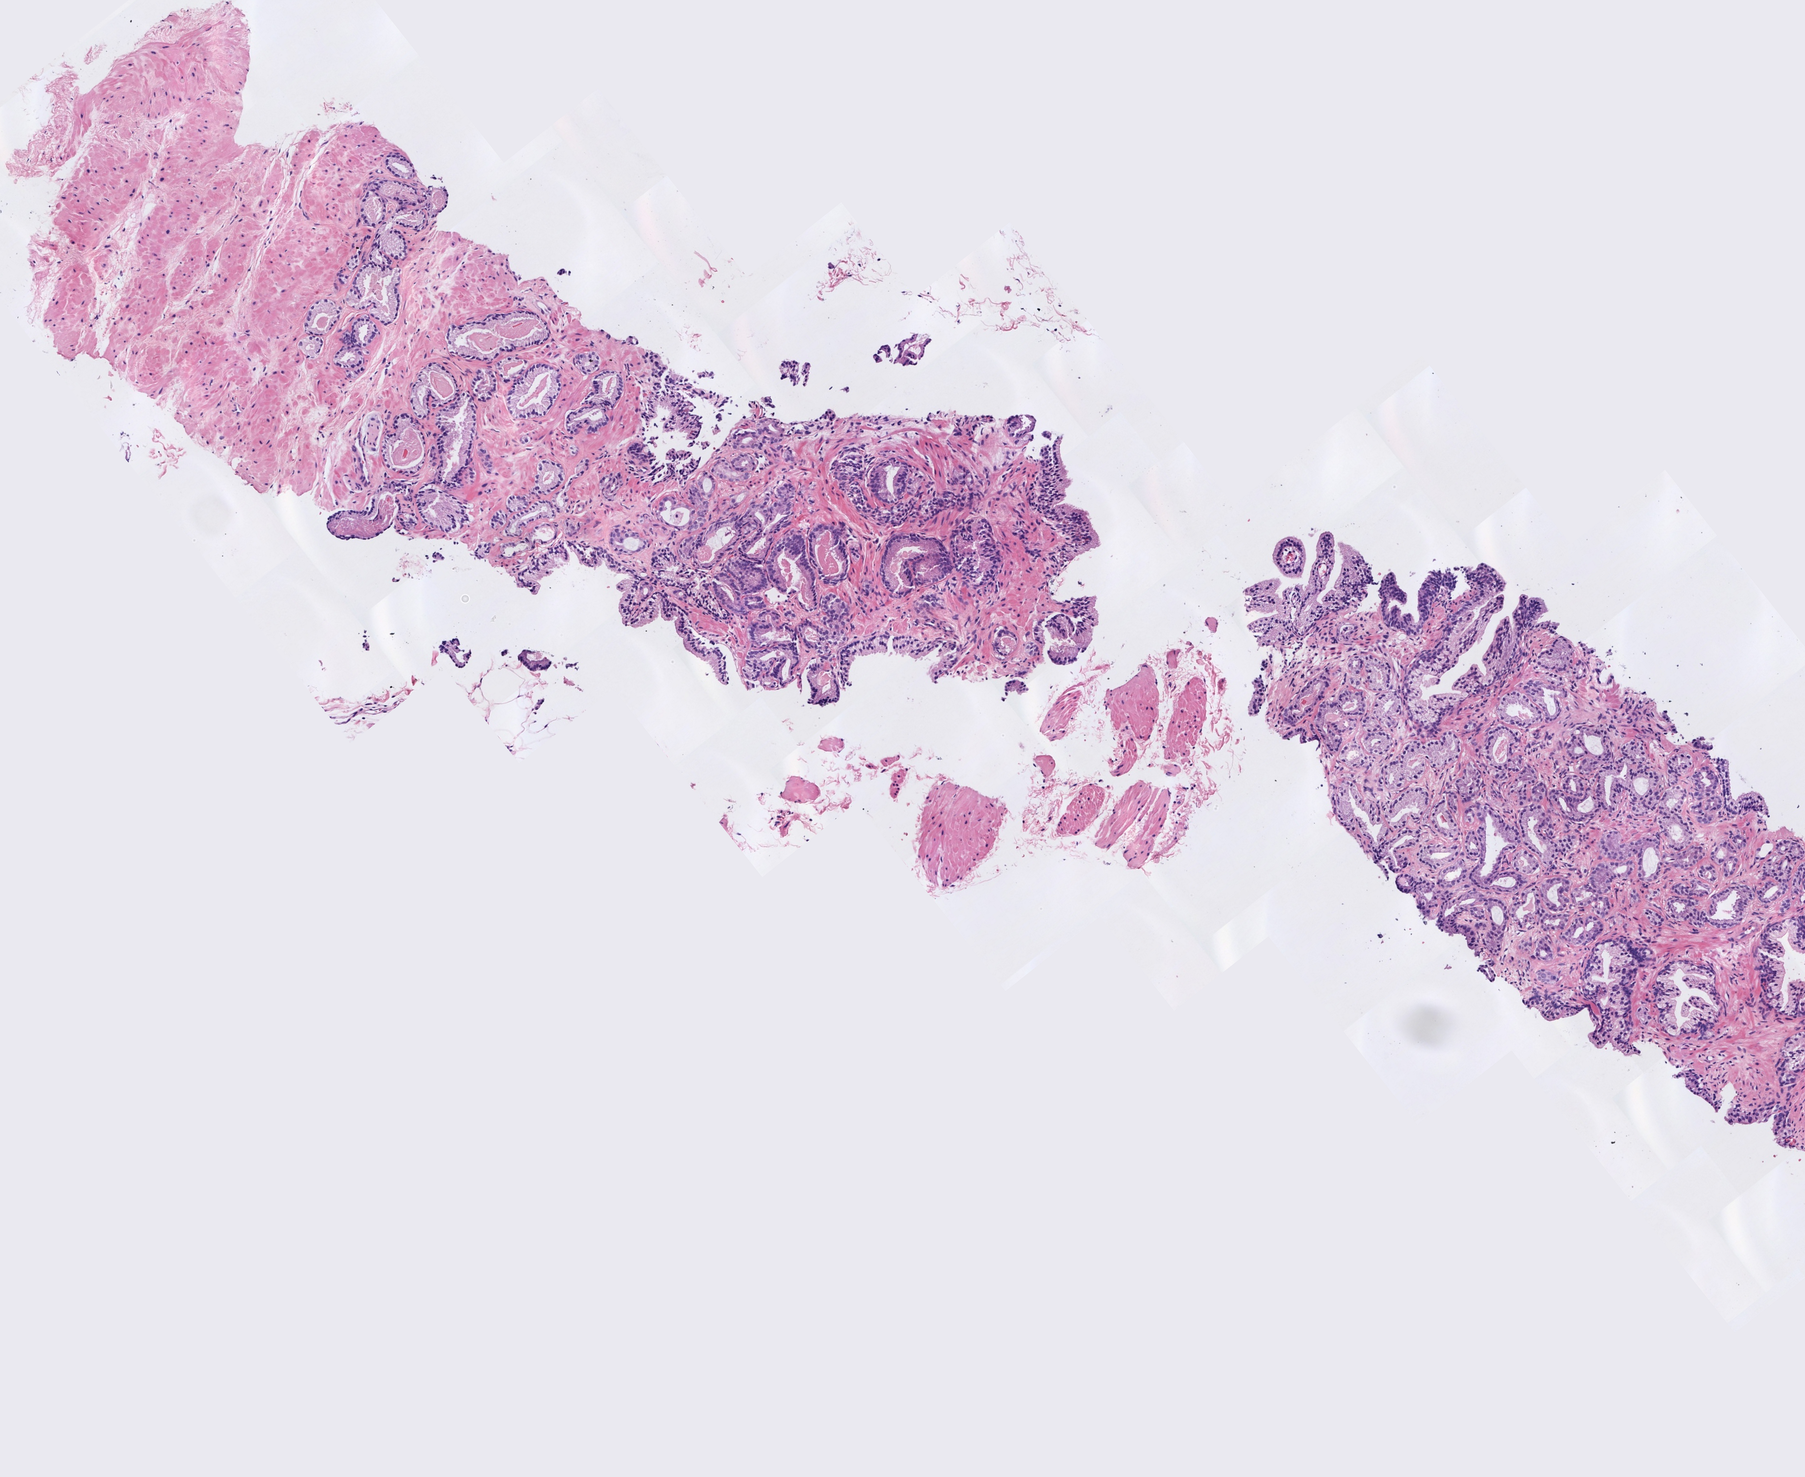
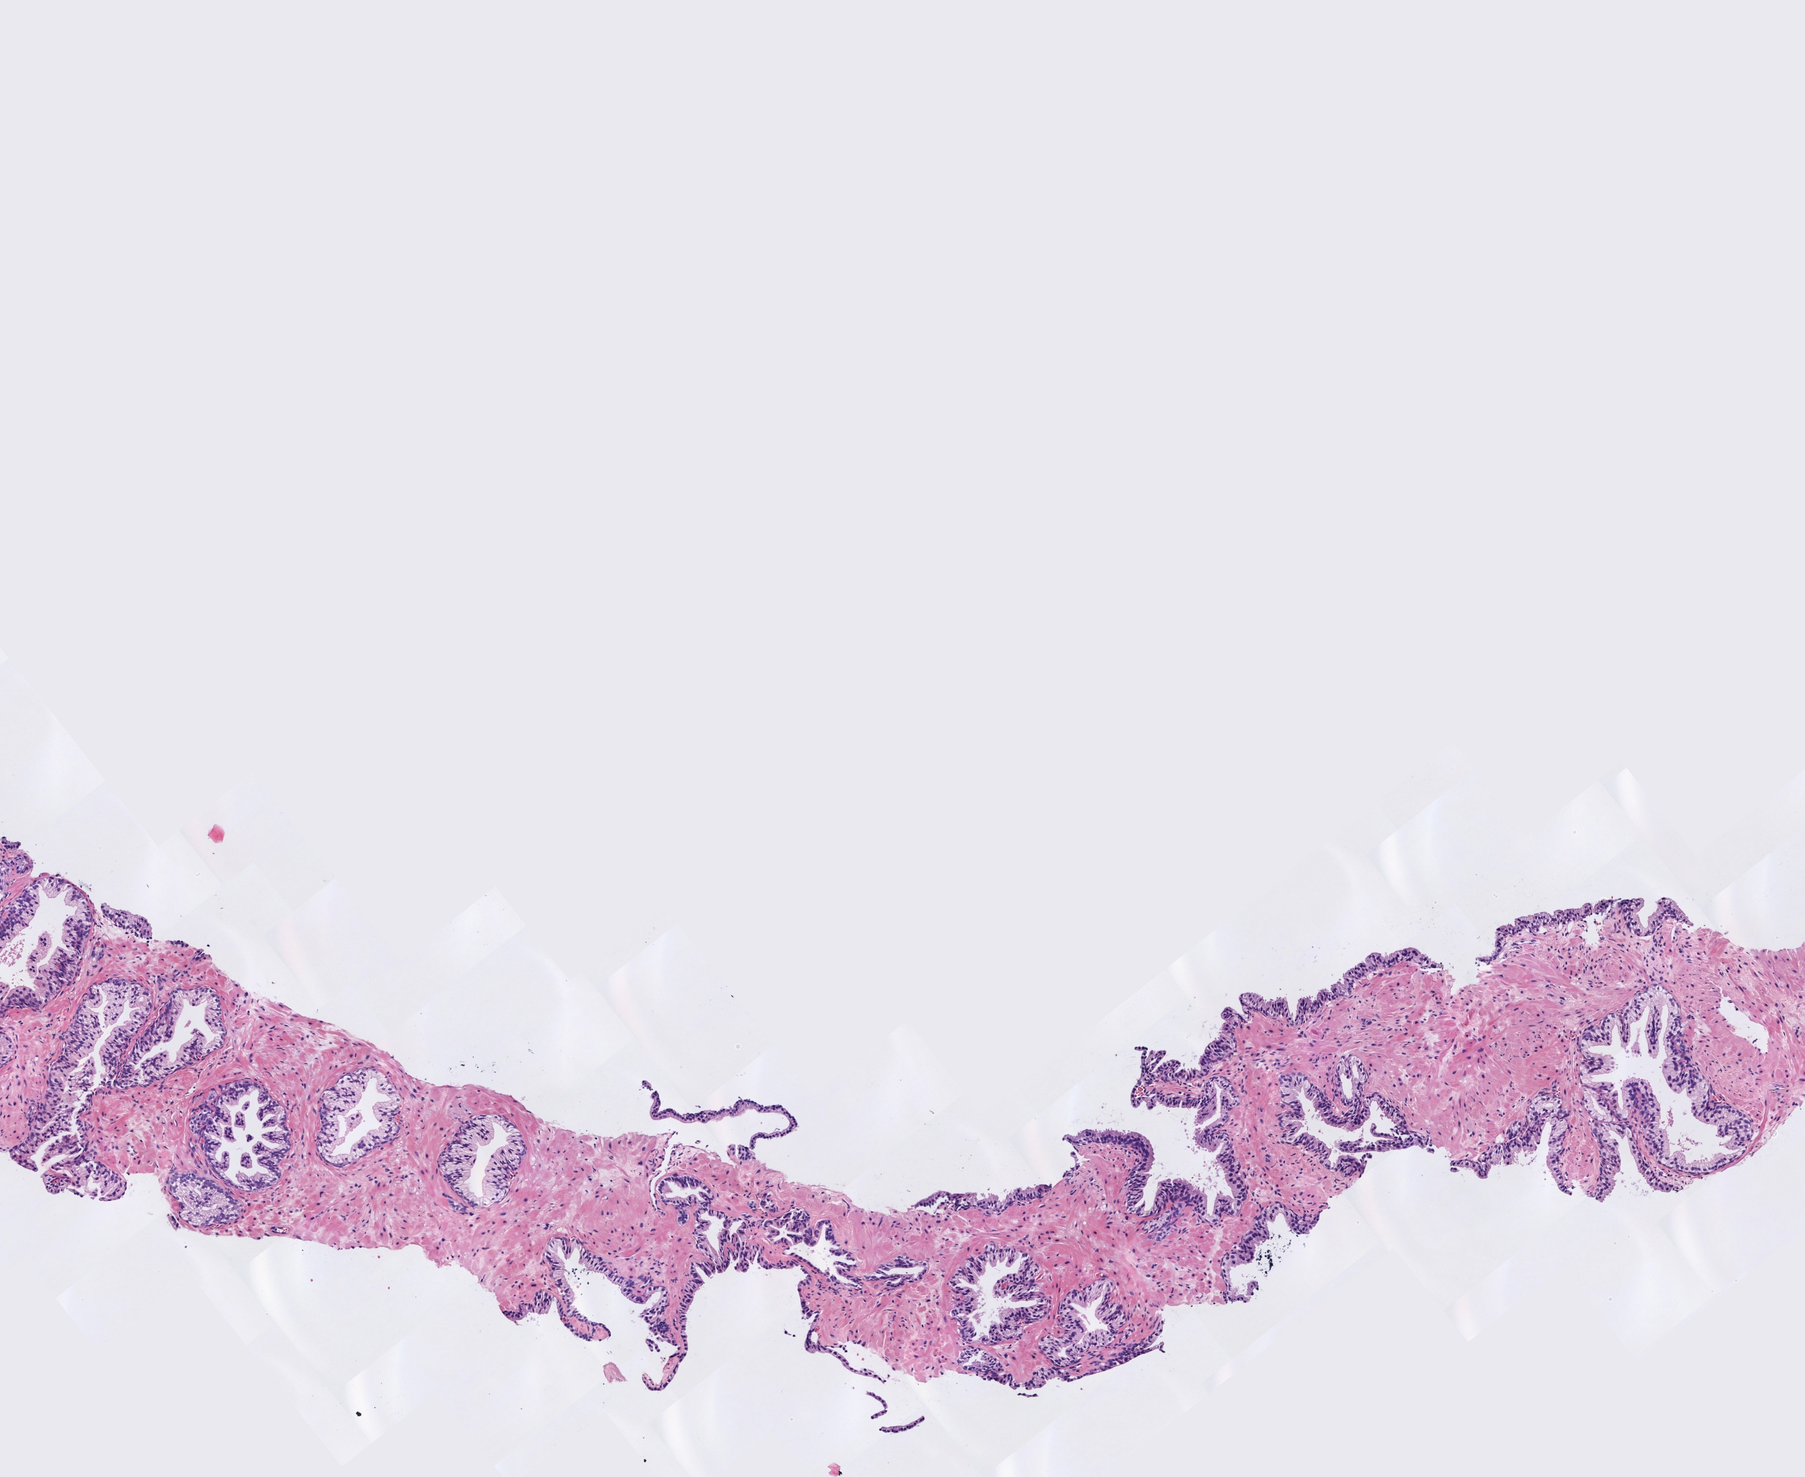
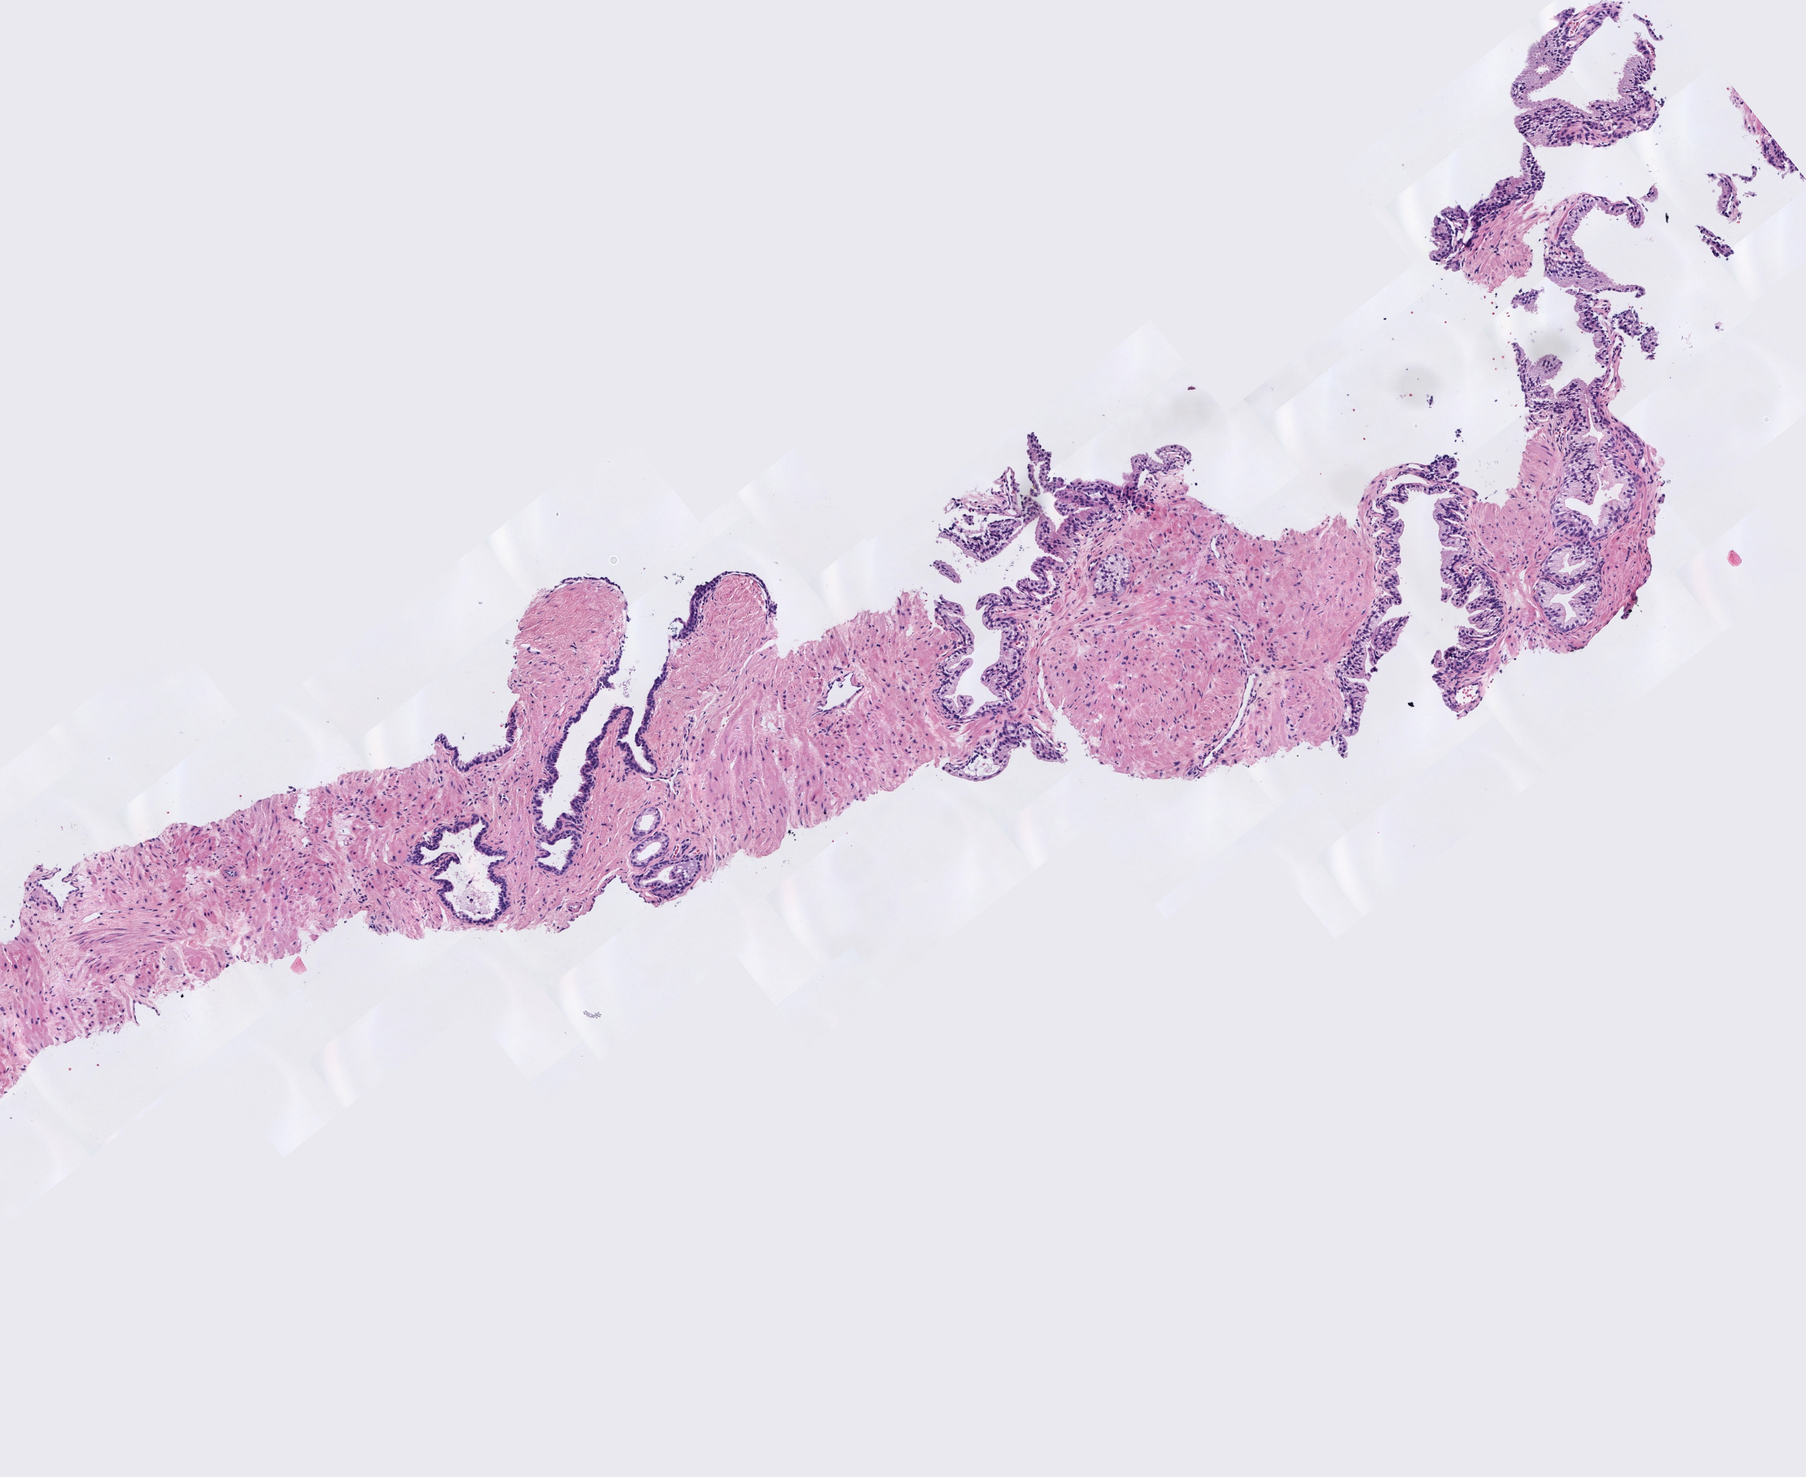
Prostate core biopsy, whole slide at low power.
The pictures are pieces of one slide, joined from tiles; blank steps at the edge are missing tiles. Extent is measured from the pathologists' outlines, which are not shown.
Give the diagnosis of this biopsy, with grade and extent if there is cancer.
Prostatic adenocarcinoma. The tumor in these pieces is Gleason pattern 3 and involves about 15% of the tissue.
The biopsy was reported as Gleason score 3+4=7, grade group 2.